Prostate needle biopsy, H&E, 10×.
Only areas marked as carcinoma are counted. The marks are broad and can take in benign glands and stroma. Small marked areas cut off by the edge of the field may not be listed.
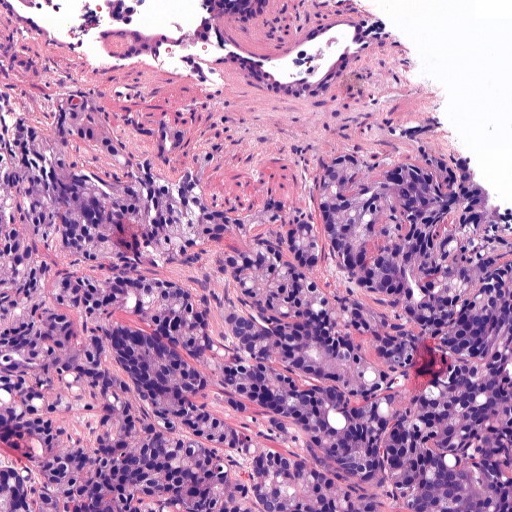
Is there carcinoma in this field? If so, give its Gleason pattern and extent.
Yes: adenocarcinoma of the prostate, Gleason pattern 4.
Pattern 4 in under 5% of the tissue.